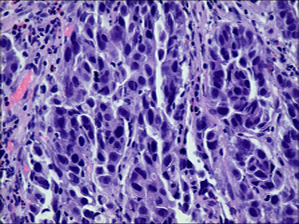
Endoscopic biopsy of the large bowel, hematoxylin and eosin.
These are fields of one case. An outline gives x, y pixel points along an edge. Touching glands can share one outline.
Tumor epithelium in the picture above:
(0, 35) (0, 84) (8, 84) (18, 64) (18, 58) (8, 39)
(62, 1) (66, 51) (29, 131) (36, 223) (298, 223) (298, 79) (266, 43) (213, 22) (197, 102) (185, 0)
(271, 0) (273, 16) (285, 39) (298, 38) (298, 0)
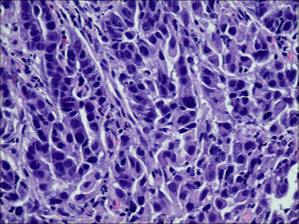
Tumor epithelium in the picture above:
(0, 68) (0, 105) (3, 105) (6, 99) (11, 98) (11, 87) (8, 73) (3, 68)
(0, 161) (0, 223) (42, 223) (34, 194) (18, 180) (6, 161)
(20, 0) (18, 28) (28, 48) (45, 53) (43, 84) (49, 96) (44, 99) (19, 79) (30, 140) (26, 164) (41, 191) (59, 198) (61, 192) (75, 189) (101, 149) (99, 129) (105, 119) (97, 110) (104, 88) (74, 30) (60, 23) (45, 0)
(114, 0) (97, 25) (115, 51) (110, 70) (126, 117) (161, 164) (163, 193) (179, 199) (186, 223) (250, 223) (261, 198) (287, 189) (287, 171) (298, 160) (298, 145) (280, 142) (298, 123) (298, 69) (284, 71) (267, 48) (269, 36) (290, 39) (298, 32) (298, 0) (191, 0) (215, 19) (223, 60) (236, 75) (229, 83) (232, 129) (221, 144) (195, 135) (190, 78) (171, 22) (179, 0)
(120, 144) (115, 156) (115, 169) (118, 173) (115, 178) (118, 182) (116, 193) (121, 200) (122, 208) (127, 208) (128, 214) (132, 215) (140, 213) (143, 201) (154, 196) (156, 191) (149, 186) (142, 161) (126, 145)
Impression: colorectal adenocarcinoma.